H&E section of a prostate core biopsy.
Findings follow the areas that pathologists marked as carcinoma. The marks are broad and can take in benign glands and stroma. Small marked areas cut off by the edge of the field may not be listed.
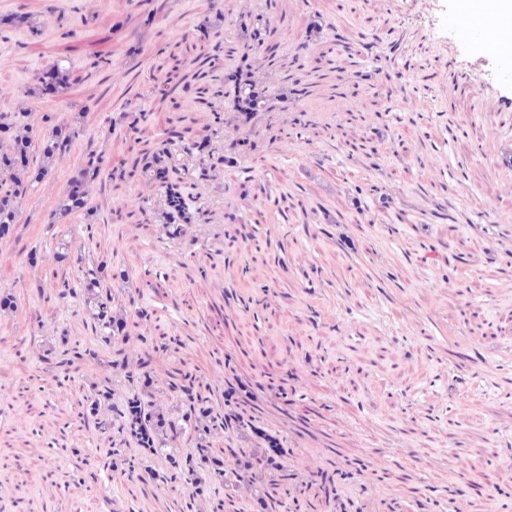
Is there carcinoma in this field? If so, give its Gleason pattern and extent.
Yes: adenocarcinoma of the prostate, Gleason pattern 5.
Pattern 5 in about 35% of the tissue.